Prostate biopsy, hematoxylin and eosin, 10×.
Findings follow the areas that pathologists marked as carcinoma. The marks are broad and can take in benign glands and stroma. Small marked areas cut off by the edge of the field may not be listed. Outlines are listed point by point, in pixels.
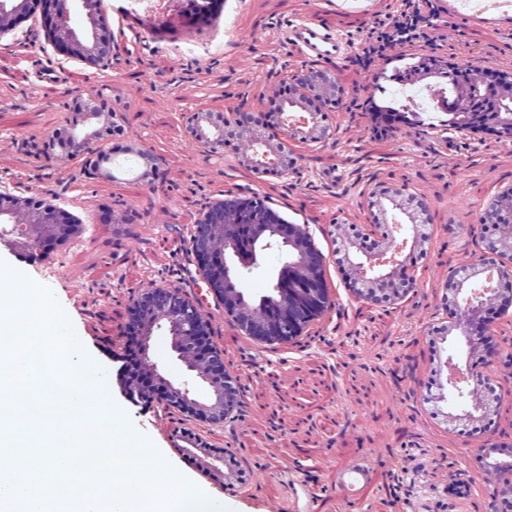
Adenocarcinoma, Gleason pattern 3 in about 15% of the tissue.
Pattern 3:
322,208 379,368 419,386 432,436 488,480 475,479 511,480 511,184 470,219 399,177